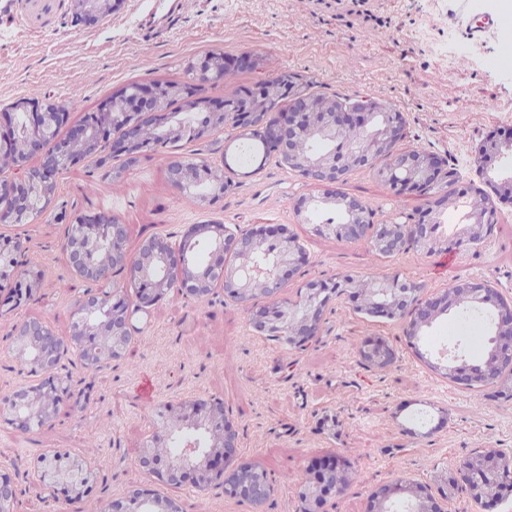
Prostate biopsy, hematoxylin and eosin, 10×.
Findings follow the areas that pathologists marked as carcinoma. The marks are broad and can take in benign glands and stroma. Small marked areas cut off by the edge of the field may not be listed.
Adenocarcinoma of the prostate, Gleason pattern 3 in about 85% of the tissue.